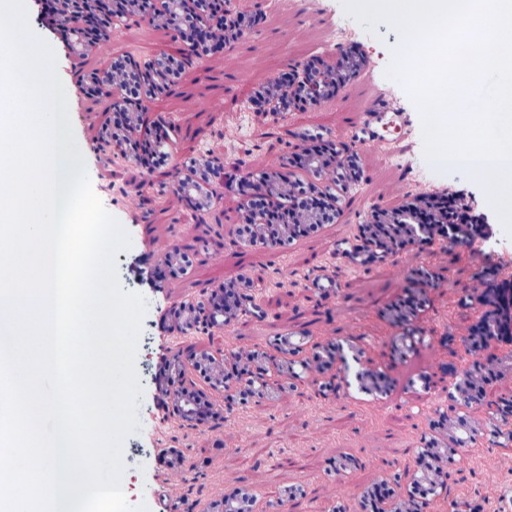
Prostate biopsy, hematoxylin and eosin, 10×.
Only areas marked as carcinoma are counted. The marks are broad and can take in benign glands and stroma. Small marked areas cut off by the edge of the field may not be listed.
Adenocarcinoma of the prostate, Gleason pattern 4 in nearly all of the tissue.
No cribriform glands.